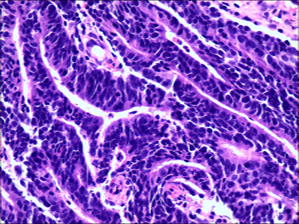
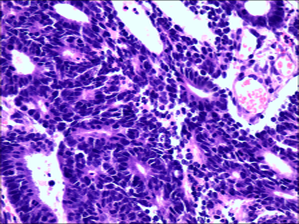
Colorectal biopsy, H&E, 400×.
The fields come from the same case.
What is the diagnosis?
Colorectal adenocarcinoma.